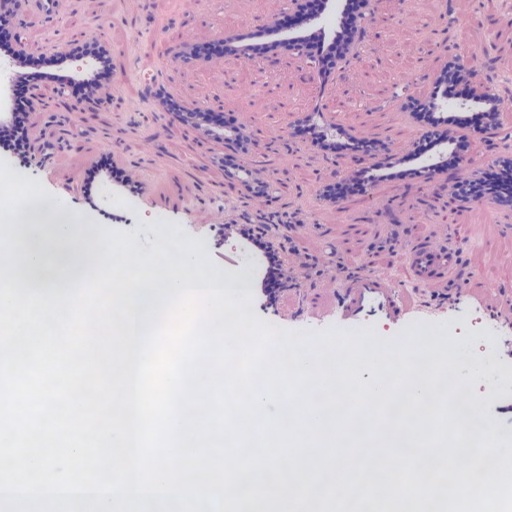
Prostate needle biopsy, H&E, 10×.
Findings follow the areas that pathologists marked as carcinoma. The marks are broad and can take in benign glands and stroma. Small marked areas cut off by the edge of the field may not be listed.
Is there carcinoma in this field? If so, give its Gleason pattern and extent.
Benign prostatic tissue; no carcinoma.